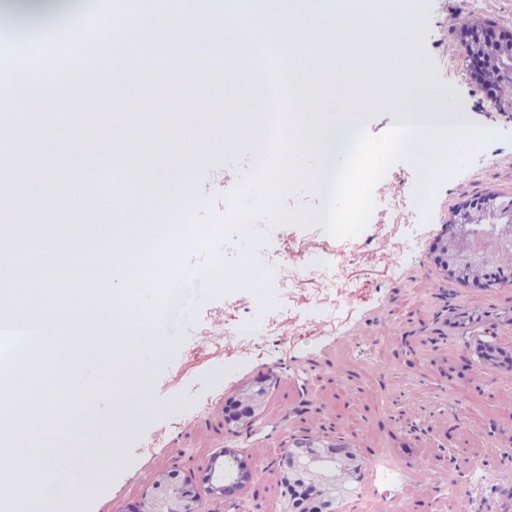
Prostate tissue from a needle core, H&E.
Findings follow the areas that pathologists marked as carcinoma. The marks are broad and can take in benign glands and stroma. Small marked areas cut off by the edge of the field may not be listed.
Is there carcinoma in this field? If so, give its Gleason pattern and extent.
Yes: adenocarcinoma, Gleason pattern 3.
Pattern 3 in about 30% of the tissue.